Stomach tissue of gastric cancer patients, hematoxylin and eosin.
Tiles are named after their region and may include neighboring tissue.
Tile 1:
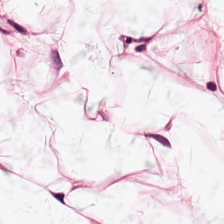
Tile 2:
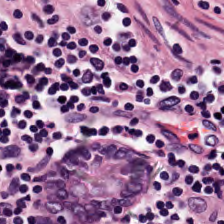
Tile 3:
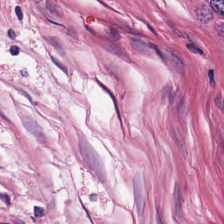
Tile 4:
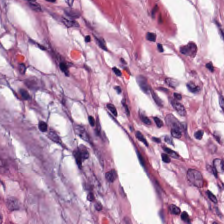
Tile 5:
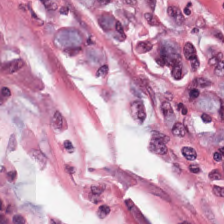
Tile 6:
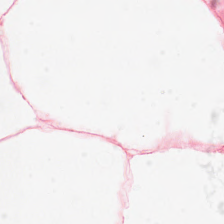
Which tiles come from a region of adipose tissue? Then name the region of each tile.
Tiles 1 and 6.
Tile 1: adipose tissue.
Tile 2: lymphocyte aggregate.
Tile 3: stroma.
Tile 4: stroma.
Tile 5: tumor epithelium.
Tile 6: adipose tissue.